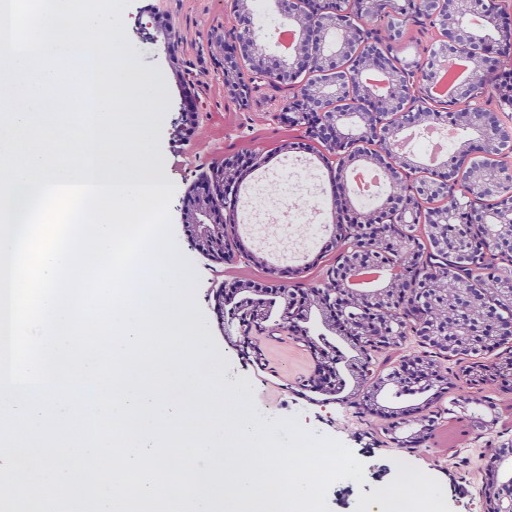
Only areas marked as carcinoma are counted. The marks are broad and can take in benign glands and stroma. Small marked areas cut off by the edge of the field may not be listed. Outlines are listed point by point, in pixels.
H&E section of a prostate core biopsy.
Prostatic adenocarcinoma, Gleason pattern 3 in nearly all of the tissue.
Pattern 3:
147,0 256,351 443,476 451,511 511,511 511,0 270,0 274,24